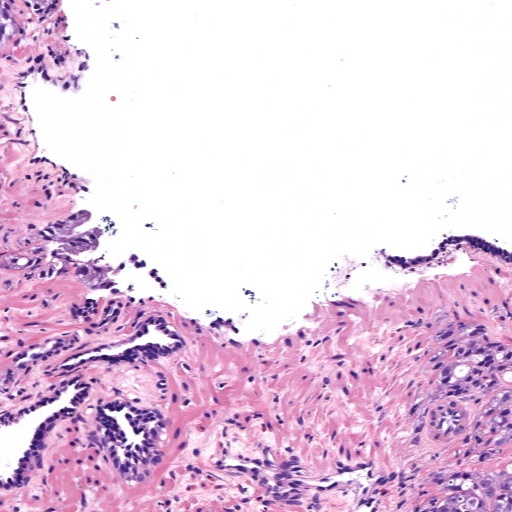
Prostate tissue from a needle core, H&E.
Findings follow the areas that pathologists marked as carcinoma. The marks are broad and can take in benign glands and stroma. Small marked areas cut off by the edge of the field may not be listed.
Diagnosis: prostatic adenocarcinoma
Gleason pattern 4: about 10% of the tissue
Cribriform pattern: absent.